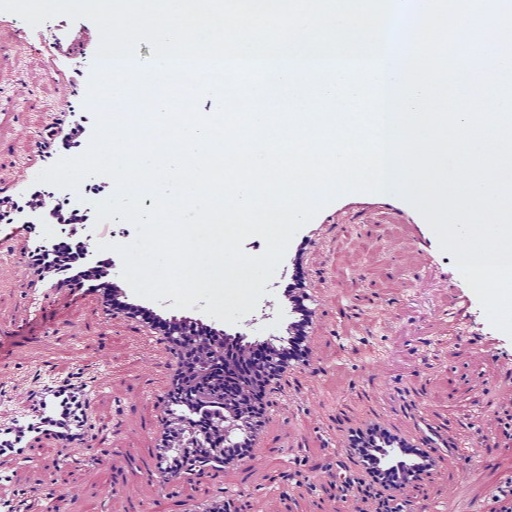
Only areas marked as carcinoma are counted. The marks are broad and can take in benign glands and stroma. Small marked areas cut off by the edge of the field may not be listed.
Prostate biopsy, hematoxylin and eosin, 10×.
Benign prostatic tissue; no carcinoma.